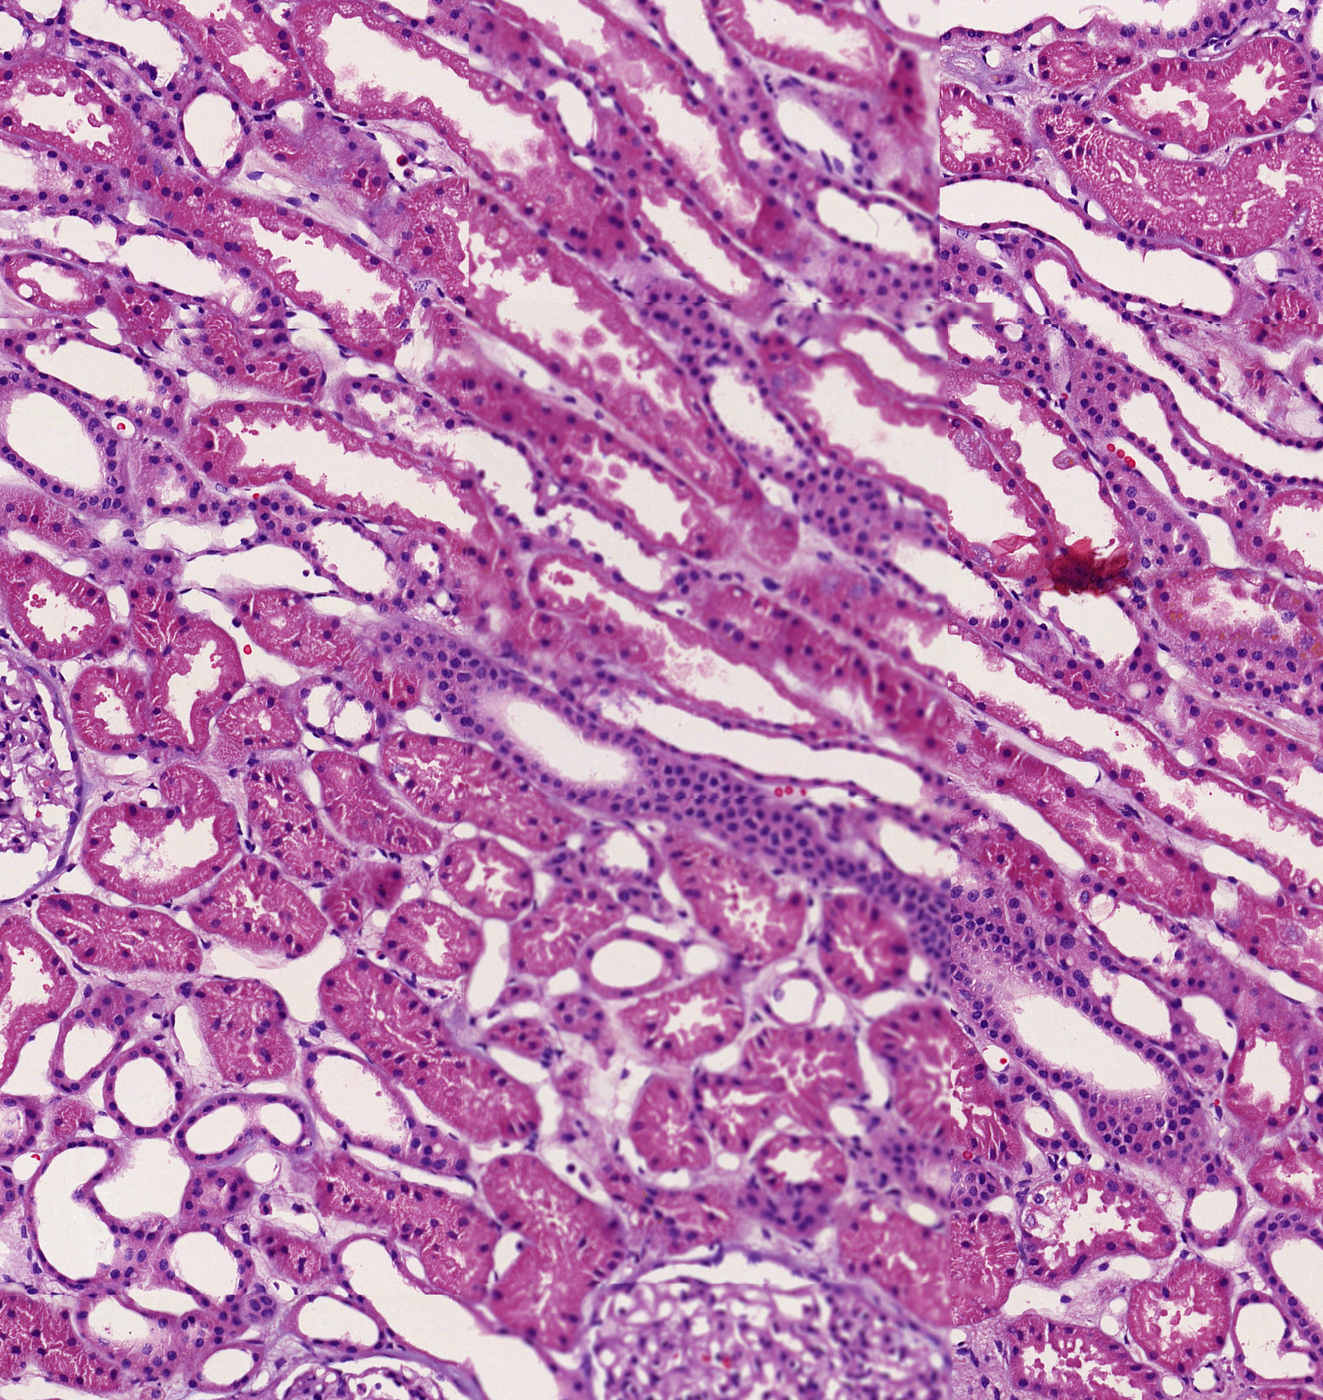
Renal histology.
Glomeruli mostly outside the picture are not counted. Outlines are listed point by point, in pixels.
Normal glomerulus: 0,645 0,921 84,876 104,789 89,699 16,648 (cut by the edge)
Normal glomerulus: 578,1332 593,1399 933,1399 949,1359 946,1332 902,1283 845,1252 731,1227 654,1241 603,1274 (cut by the edge)
2 glomeruli, none sclerosed.